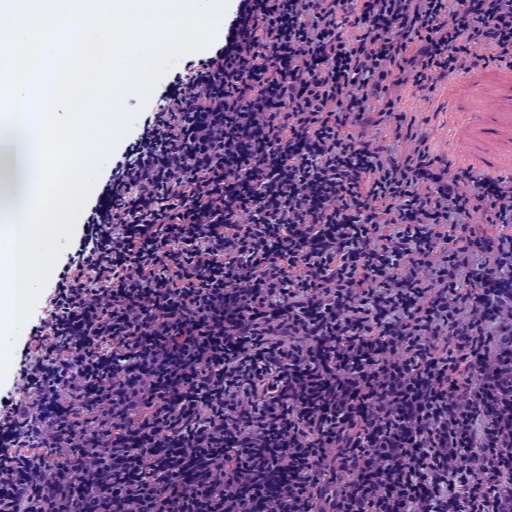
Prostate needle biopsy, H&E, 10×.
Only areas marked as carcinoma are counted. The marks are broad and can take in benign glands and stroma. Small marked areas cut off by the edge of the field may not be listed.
Adenocarcinoma of the prostate, Gleason pattern 5 in about 85% of the tissue.